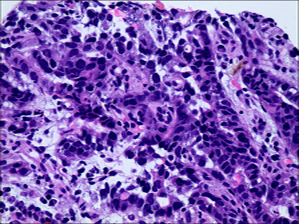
Colorectal mucosa, biopsy, H&E.
Diagnosis: colorectal adenocarcinoma.